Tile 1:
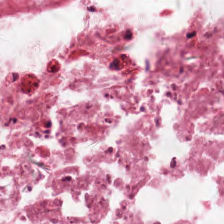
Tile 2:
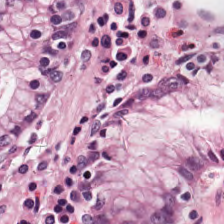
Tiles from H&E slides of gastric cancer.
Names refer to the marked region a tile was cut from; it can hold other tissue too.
Tile 1: debris.
Tile 2: normal gastric mucosa.